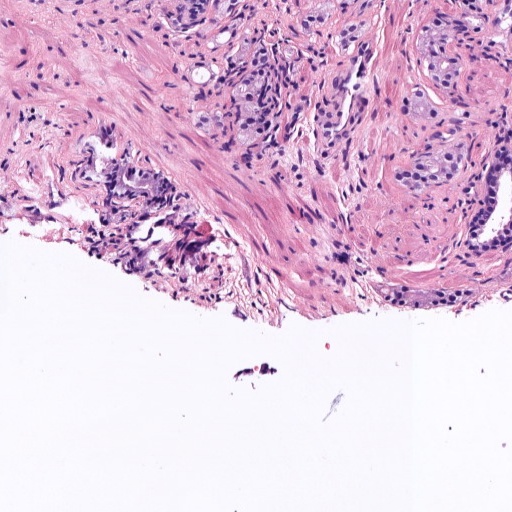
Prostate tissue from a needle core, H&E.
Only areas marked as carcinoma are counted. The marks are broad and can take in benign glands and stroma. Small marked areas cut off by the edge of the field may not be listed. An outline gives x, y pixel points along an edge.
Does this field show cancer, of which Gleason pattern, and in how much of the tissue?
Yes: adenocarcinoma of the prostate, Gleason pattern 4.
Pattern 4 in about 10% of the tissue.
Pattern 4:
511,0 452,0 453,10 431,12 430,18 413,30 411,63 420,79 401,91 398,109 404,121 429,129 411,154 407,167 391,168 386,172 387,181 408,196 421,197 426,190 448,187 465,172 470,160 472,135 455,102 455,89 463,66 460,60 448,56 445,49 458,37 475,37 483,31 507,34 511,29